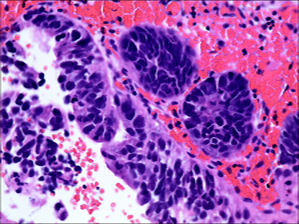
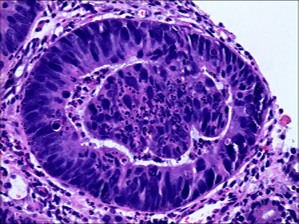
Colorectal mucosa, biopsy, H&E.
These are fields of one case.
This is adenocarcinoma.